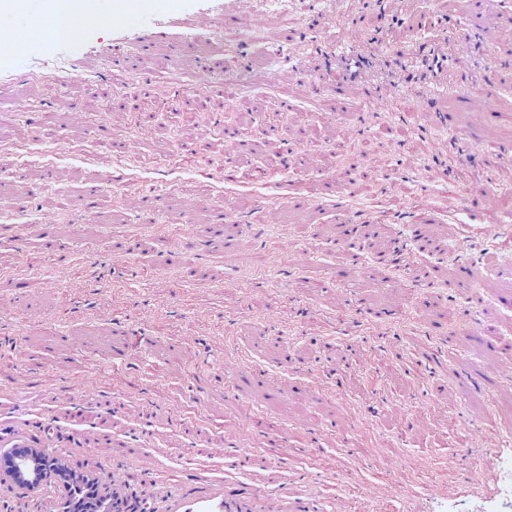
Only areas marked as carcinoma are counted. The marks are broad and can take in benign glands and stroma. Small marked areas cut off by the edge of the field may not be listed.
Prostate biopsy, hematoxylin and eosin, 10×.
Benign prostatic tissue; no carcinoma.